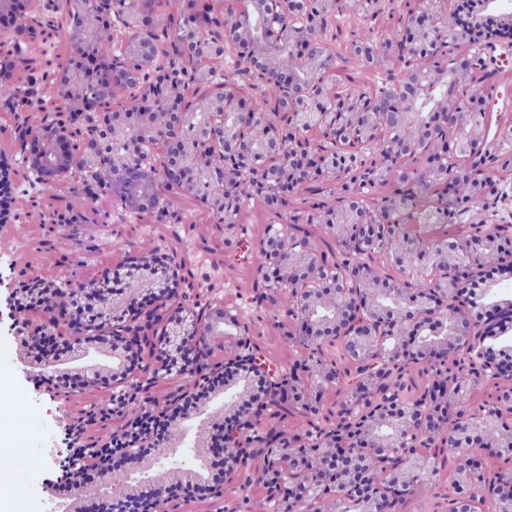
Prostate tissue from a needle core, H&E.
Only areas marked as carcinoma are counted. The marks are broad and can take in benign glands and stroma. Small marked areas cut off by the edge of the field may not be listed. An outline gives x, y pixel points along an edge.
Diagnosis: adenocarcinoma of the prostate
Gleason pattern 4: about 70% of the tissue
Pattern 4:
0,0 0,107 58,210 190,235 268,345 257,505 511,511 511,389 460,362 450,283 511,243 511,136 409,153 476,97 463,1